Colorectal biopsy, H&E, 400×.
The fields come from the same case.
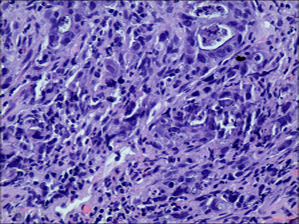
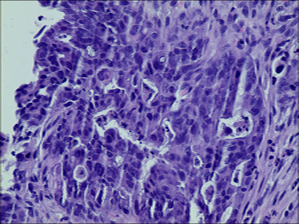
The findings are those of colorectal adenocarcinoma.